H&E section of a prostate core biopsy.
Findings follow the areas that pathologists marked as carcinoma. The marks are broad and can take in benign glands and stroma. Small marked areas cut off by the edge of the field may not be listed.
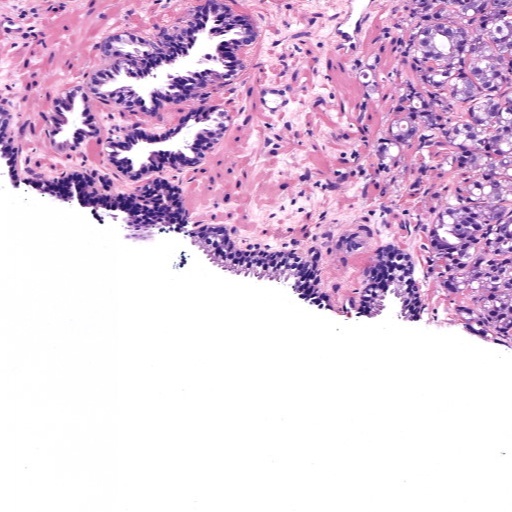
Adenocarcinoma of the prostate, Gleason pattern 4 in about 20% of the tissue.